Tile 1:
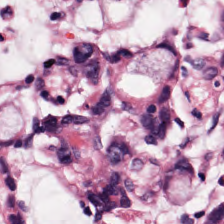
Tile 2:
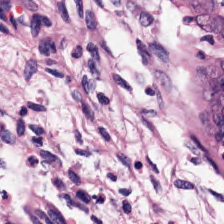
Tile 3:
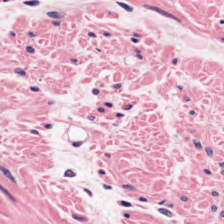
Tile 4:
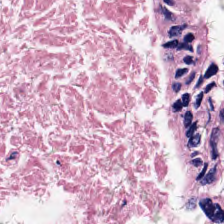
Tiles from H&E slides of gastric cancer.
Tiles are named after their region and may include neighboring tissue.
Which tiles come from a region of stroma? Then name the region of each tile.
Tile 2.
Tile 1: tumor epithelium.
Tile 2: stroma.
Tile 3: smooth muscle.
Tile 4: debris.